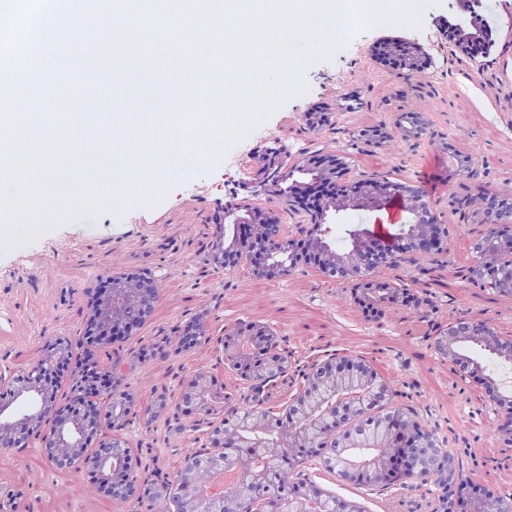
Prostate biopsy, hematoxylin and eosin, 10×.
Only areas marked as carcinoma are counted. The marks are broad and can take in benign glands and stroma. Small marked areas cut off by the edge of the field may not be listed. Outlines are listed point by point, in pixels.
Prostatic adenocarcinoma, Gleason pattern 3 in about 75% of the tissue.
Pattern 3:
431,56 372,40 383,90 338,91 289,124 295,139 258,141 261,195 231,198 208,229 223,270 260,268 266,293 317,274 430,358 319,344 291,361 268,322 206,331 217,305 149,324 156,282 110,271 79,331 0,362 0,447 78,479 101,458 110,511 511,511 511,187 434,124